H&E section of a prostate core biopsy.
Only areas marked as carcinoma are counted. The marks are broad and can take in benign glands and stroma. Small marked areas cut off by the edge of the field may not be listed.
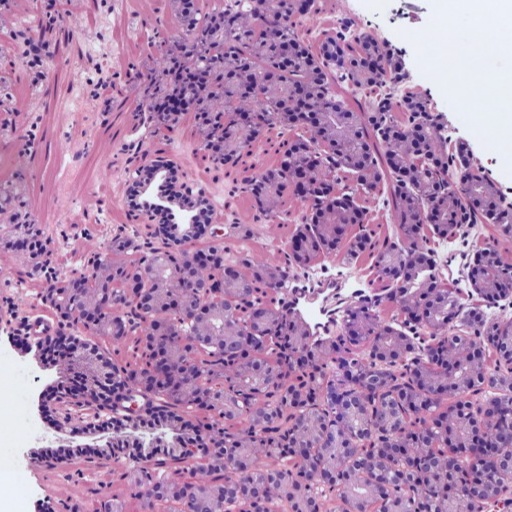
Adenocarcinoma, Gleason pattern 4 in about 60% of the tissue.
No cribriform glands.